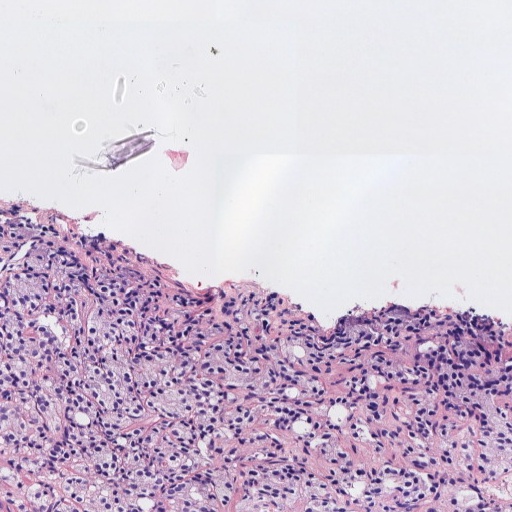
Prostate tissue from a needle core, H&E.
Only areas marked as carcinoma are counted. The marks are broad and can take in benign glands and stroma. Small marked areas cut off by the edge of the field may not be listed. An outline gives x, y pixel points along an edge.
Diagnosis: prostatic adenocarcinoma
Gleason pattern 4: about 85% of the tissue
Pattern 4:
(0, 230) (0, 511) (511, 511) (511, 358) (274, 343)